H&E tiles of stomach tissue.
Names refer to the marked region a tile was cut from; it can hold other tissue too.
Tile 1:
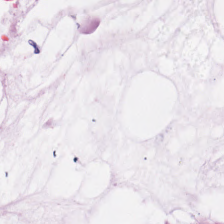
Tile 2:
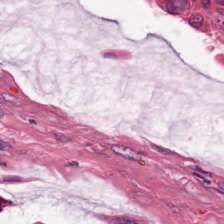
Tile 1: mucin.
Tile 2: mucin.